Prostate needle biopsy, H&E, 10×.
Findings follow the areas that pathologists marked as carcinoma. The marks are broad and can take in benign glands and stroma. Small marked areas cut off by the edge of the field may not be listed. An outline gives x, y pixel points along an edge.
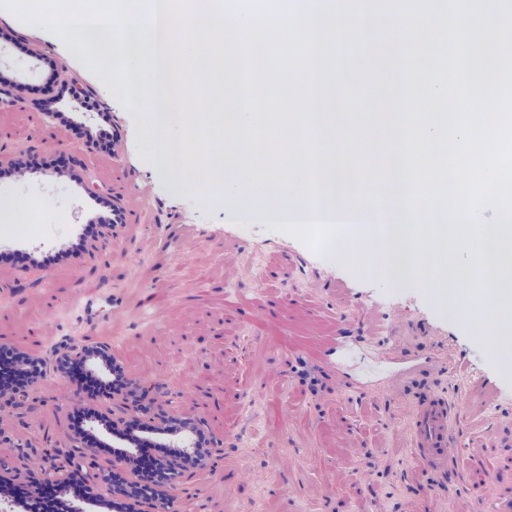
No carcinoma. Benign prostate.